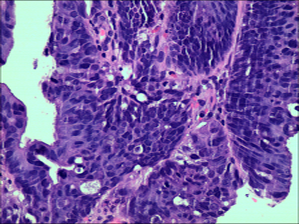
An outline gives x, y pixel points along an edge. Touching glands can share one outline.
Colorectal biopsy, H&E, 400×.
Tumor:
13,0 0,0 0,66 12,47 15,7
161,0 54,0 44,54 57,67 42,90 57,107 55,140 19,145 25,106 0,83 0,223 75,223 135,165 172,151 191,108 153,65 163,54 145,29
218,122 191,132 182,164 169,160 150,172 130,201 131,223 215,223 234,203 241,179
171,0 166,29 171,54 188,74 205,73 223,59 229,47 237,0
246,0 231,69 215,86 251,186 280,201 291,177 286,140 298,131 286,107 298,102 298,0
The findings are those of adenocarcinoma.